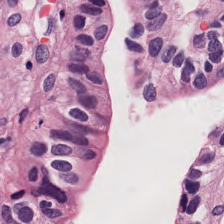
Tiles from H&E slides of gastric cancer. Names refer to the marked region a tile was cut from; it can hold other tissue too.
Tissue type: tumor epithelium.